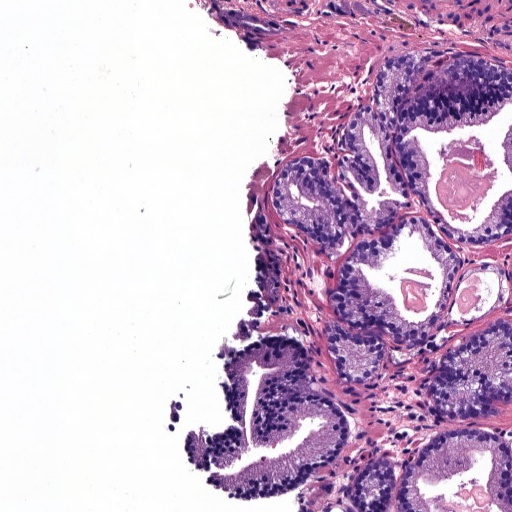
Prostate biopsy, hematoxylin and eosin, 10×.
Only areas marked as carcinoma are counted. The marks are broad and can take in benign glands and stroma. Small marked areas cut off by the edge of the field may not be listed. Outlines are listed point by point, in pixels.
Adenocarcinoma of the prostate, Gleason pattern 3 in about 45% of the tissue.
Pattern 3:
387,50 362,72 340,150 296,156 264,200 272,226 327,267 344,327 424,348 451,324 511,319 511,121 497,151 482,139 511,109 511,76 468,52 422,64
511,402 491,412 492,430 438,427 399,453 367,456 347,482 351,511 511,511